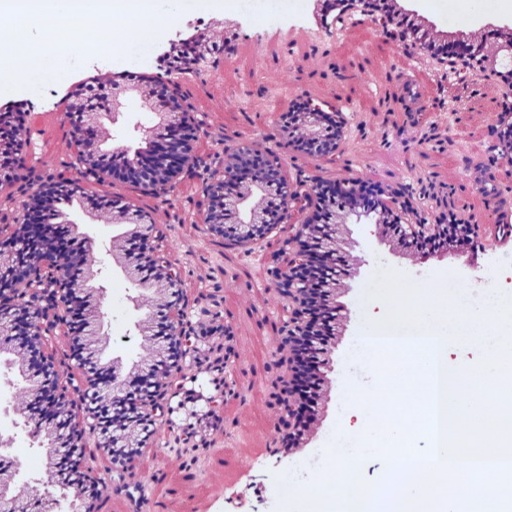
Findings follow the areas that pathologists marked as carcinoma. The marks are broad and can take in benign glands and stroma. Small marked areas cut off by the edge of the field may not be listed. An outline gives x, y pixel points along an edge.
Prostate biopsy, hematoxylin and eosin, 10×.
Benign prostatic tissue; no carcinoma.